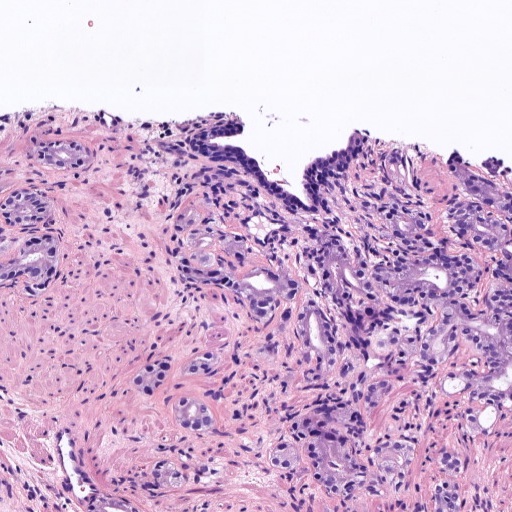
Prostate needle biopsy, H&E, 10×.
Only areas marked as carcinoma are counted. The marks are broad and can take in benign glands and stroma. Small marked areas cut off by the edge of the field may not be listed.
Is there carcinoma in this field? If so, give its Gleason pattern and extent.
Yes: prostatic adenocarcinoma, Gleason patterns 4 and 3.
Pattern 4 in about 35% and pattern 3 in under 5% of the tissue.
No cribriform glands.